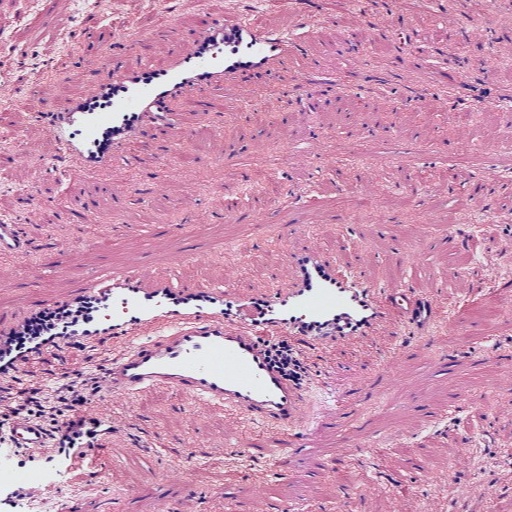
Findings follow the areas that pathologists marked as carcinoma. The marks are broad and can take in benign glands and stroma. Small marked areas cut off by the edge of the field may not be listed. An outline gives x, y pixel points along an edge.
Prostate tissue from a needle core, H&E.
Benign prostatic tissue; no carcinoma.